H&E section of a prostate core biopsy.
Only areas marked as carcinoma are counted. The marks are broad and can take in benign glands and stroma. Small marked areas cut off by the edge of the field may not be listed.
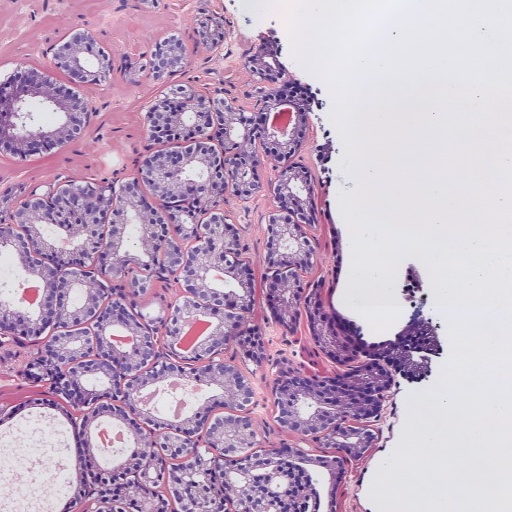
Adenocarcinoma, Gleason pattern 3 in about 90% of the tissue.